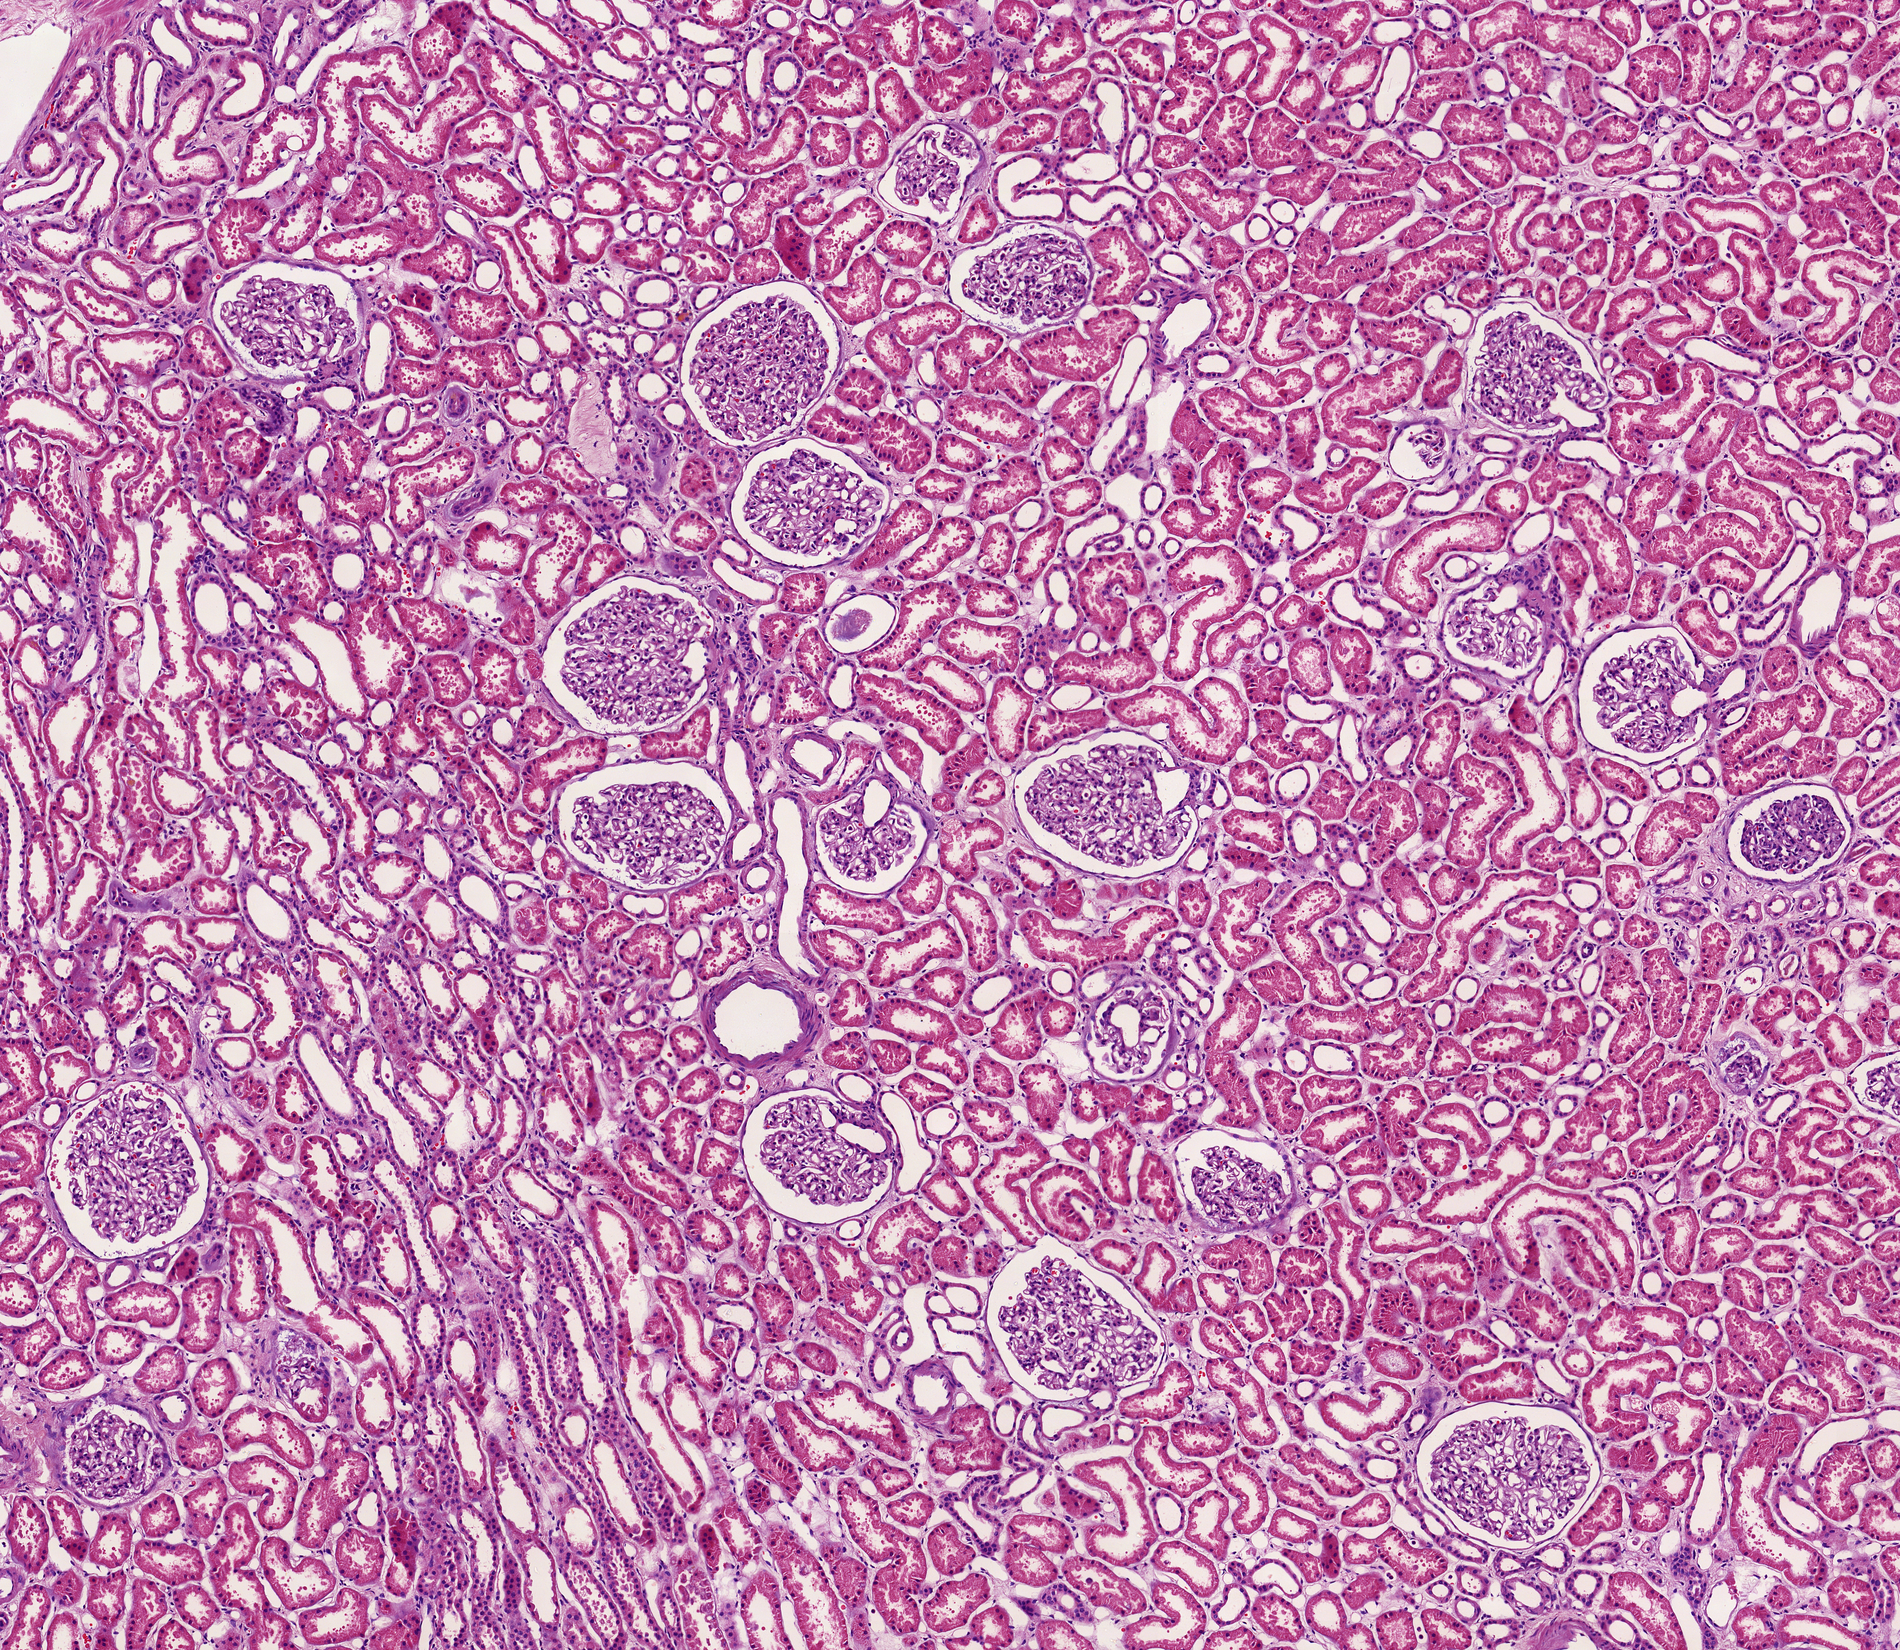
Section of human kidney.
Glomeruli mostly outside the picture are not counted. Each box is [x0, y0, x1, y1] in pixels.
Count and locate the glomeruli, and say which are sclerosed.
22 glomeruli, none sclerosed.
Normal:
- [41, 1078, 216, 1265]
- [54, 1399, 170, 1512]
- [208, 261, 364, 382]
- [525, 568, 714, 738]
- [550, 760, 733, 894]
- [676, 273, 850, 446]
- [727, 442, 895, 569]
- [735, 1086, 901, 1235]
- [805, 776, 933, 902]
- [872, 114, 985, 228]
- [944, 219, 1098, 339]
- [979, 1236, 1167, 1410]
- [1007, 727, 1212, 882]
- [1081, 976, 1171, 1084]
- [1162, 1127, 1297, 1234]
- [1379, 418, 1455, 491]
- [1412, 1398, 1608, 1558]
- [1444, 572, 1557, 682]
- [1460, 298, 1616, 446]
- [1566, 621, 1719, 772]
- [1710, 1030, 1775, 1097]
- [1723, 779, 1856, 892]